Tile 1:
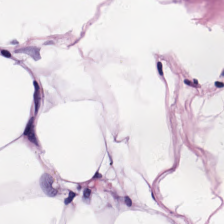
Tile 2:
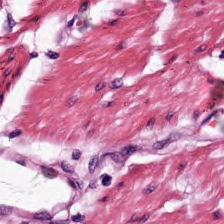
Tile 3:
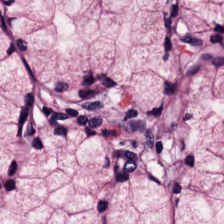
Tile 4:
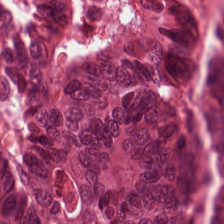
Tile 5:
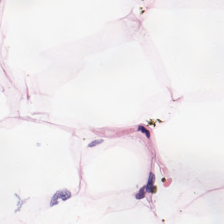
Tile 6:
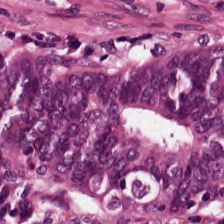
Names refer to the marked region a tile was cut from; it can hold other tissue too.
Gastric cancer specimens, H&E, small tiles scanned at 20×.
Tile 1: adipose tissue.
Tile 2: muscle.
Tile 3: normal mucosa.
Tile 4: tumor epithelium.
Tile 5: adipose tissue.
Tile 6: tumor epithelium.